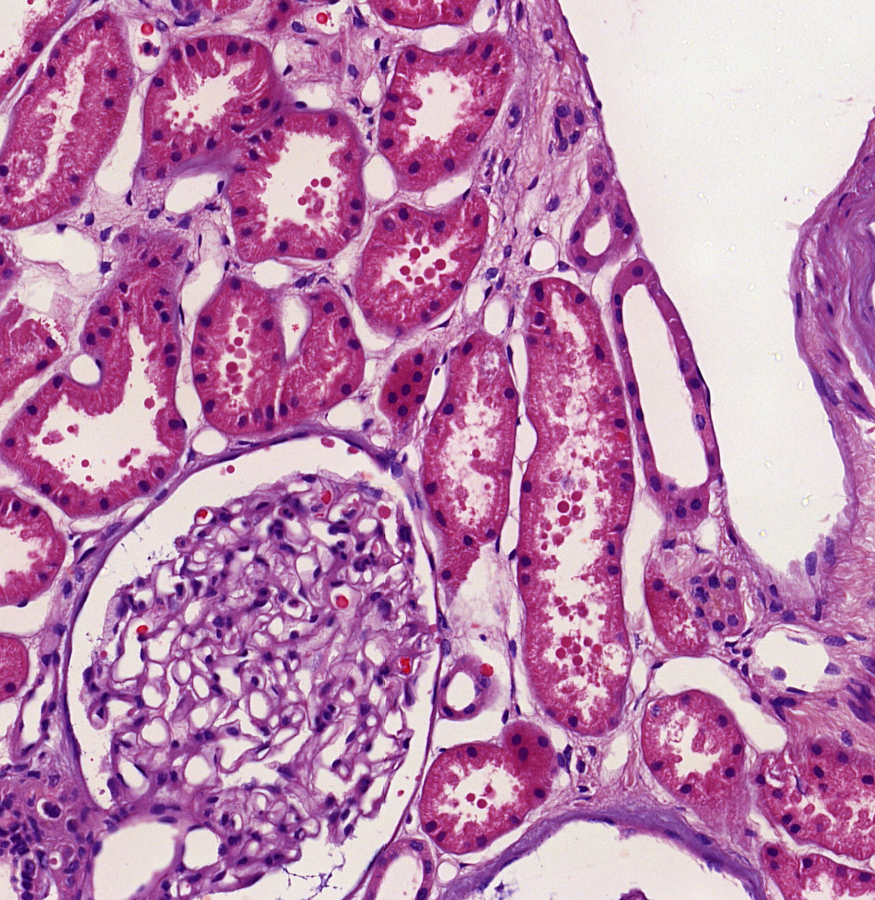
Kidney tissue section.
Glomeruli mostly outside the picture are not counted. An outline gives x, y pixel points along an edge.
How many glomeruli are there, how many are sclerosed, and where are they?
One non-sclerosed glomerulus.
Non-sclerosed:
- (326, 431) (216, 455) (57, 579) (26, 681) (39, 784) (89, 899) (329, 899) (406, 812) (437, 605) (412, 507) (cut by the edge)